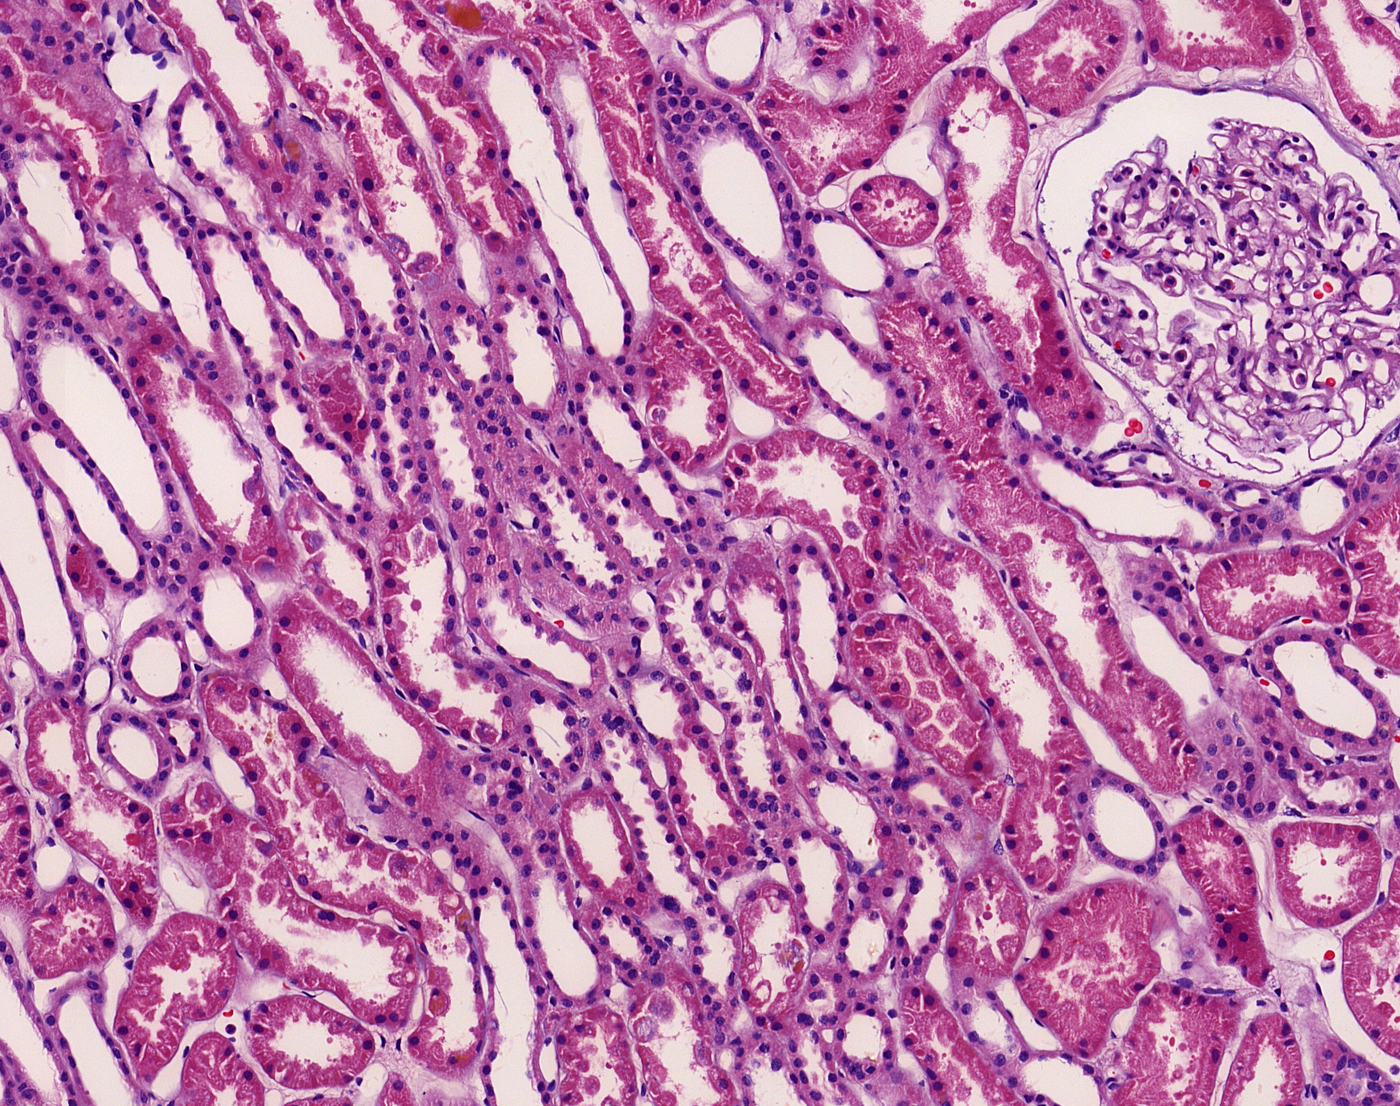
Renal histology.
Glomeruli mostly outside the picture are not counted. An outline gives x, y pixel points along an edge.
One normal glomerulus.
Normal:
- 1197,64 1126,84 1050,146 1027,227 1138,424 1193,479 1266,498 1339,479 1399,424 1399,177 1275,68 (cut by the edge)